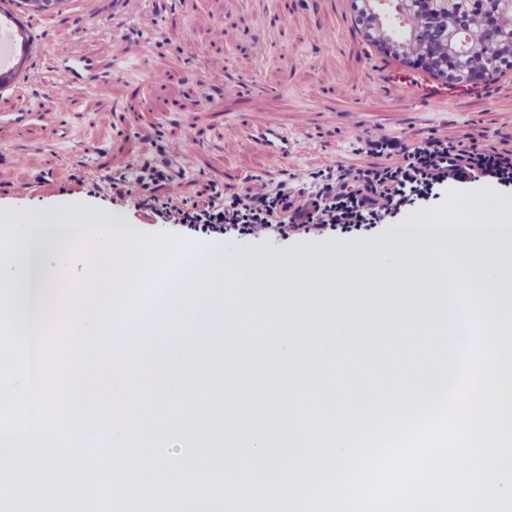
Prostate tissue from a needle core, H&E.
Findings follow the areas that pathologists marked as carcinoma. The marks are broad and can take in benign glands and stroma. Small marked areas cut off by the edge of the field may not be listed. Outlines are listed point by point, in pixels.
Prostatic adenocarcinoma, Gleason pattern 4 in about 10% and pattern 3 in under 5% of the tissue.
No cribriform glands.
Pattern 4:
349,0 359,39 404,68 457,87 511,70 511,0
Pattern 3:
72,0 0,0 0,93 15,83 34,55 35,14 45,7 69,5